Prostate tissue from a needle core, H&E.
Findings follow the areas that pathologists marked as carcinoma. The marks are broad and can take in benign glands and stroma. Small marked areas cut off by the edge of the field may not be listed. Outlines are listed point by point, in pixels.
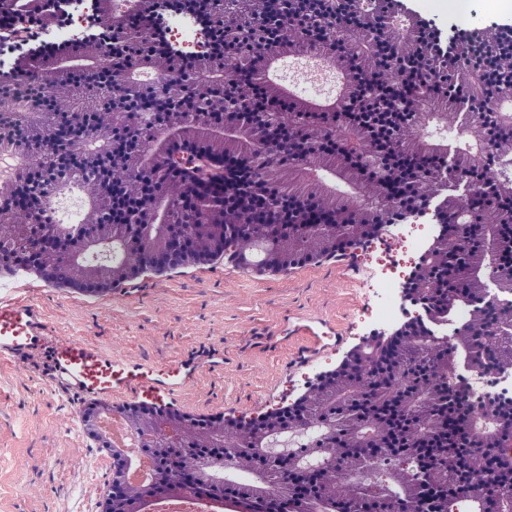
Adenocarcinoma, Gleason pattern 4 in about 75% of the tissue.
Cribriform glands are present.
Pattern 4:
2,62 0,260 67,293 300,270 395,217 437,232 396,329 294,395 80,411 113,463 91,511 511,511 511,26 436,57 381,0 96,0 86,34